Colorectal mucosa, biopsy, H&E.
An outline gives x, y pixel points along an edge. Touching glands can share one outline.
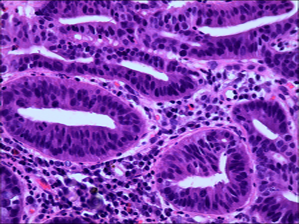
Diagnosis: high-grade intraepithelial neoplasia.
Epithelium:
0,16 2,72 40,66 130,80 153,98 191,95 198,84 186,60 255,58 277,79 298,83 298,48 288,54 271,49 298,29 298,11 246,34 214,37 197,29 274,16 291,7 290,0 191,0 177,8 166,0 50,0 31,19
0,82 0,124 12,137 53,157 81,162 116,156 135,146 144,132 140,114 102,87 38,76
0,164 0,223 18,223 21,213 19,181 12,171
225,130 198,131 161,155 157,187 165,202 203,213 242,209 248,201 250,178 245,147
251,99 239,105 233,117 247,130 260,160 262,223 298,223 298,148 290,140 284,110 273,99